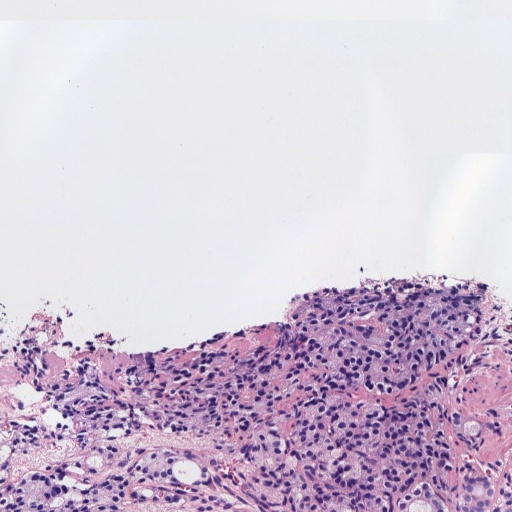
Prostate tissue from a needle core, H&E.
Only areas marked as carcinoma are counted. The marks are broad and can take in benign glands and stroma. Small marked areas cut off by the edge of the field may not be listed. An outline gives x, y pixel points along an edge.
Prostatic adenocarcinoma, Gleason pattern 4 in about 85% of the tissue.
No cribriform glands.
Pattern 4:
492,304 489,328 458,284 399,284 231,358 71,379 0,358 0,511 492,511 458,452